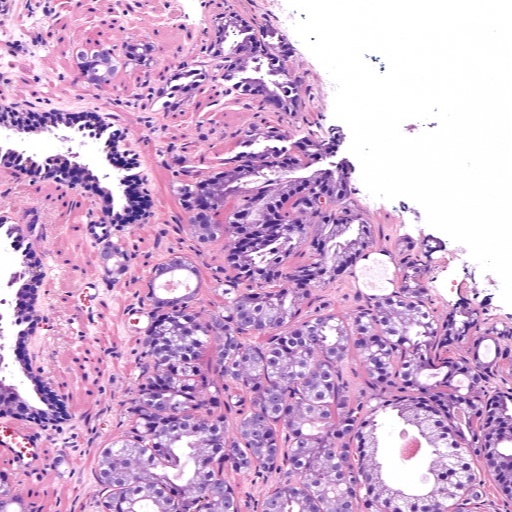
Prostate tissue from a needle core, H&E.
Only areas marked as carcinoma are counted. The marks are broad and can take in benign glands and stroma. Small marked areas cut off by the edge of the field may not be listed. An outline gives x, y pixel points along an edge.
Adenocarcinoma of the prostate, Gleason pattern 4 in about 25% of the tissue.
Pattern 4:
441,313 399,293 306,317 307,284 232,297 220,329 158,315 133,353 123,429 92,464 93,511 364,511 356,419 411,360 438,353